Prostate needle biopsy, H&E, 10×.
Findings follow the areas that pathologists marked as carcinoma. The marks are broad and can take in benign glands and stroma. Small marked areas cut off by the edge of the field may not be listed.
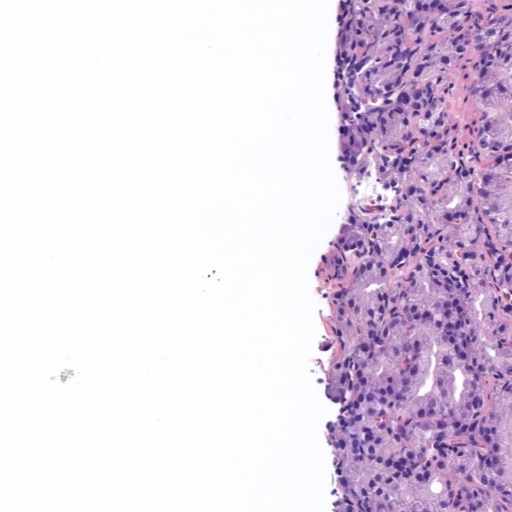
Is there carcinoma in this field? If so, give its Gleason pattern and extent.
Yes: adenocarcinoma of the prostate, Gleason pattern 4.
Pattern 4 in nearly all of the tissue.
No cribriform glands.